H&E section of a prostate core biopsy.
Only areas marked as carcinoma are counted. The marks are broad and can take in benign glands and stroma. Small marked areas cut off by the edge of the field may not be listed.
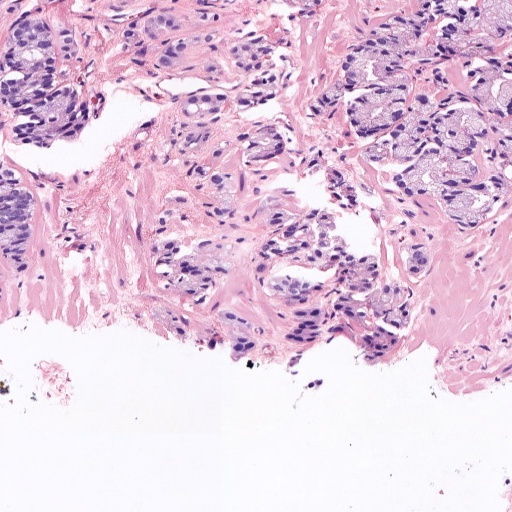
Adenocarcinoma of the prostate, Gleason pattern 4 in about 25% of the tissue.